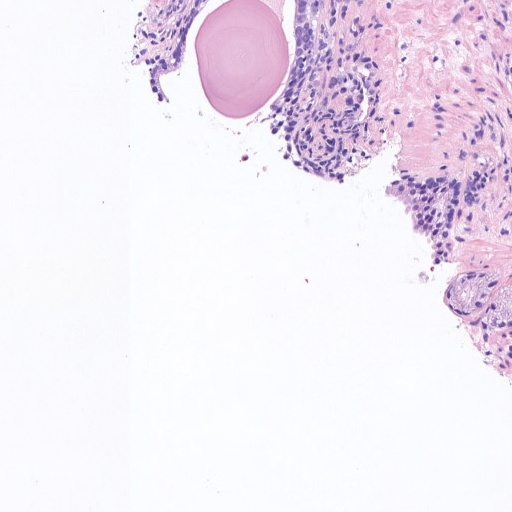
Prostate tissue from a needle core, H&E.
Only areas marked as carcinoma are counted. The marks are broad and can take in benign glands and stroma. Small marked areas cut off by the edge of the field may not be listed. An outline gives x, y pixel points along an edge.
Diagnosis: adenocarcinoma
Gleason pattern 3: about 5% of the tissue
Pattern 3:
450,264 440,302 466,329 502,343 503,336 511,336 511,264